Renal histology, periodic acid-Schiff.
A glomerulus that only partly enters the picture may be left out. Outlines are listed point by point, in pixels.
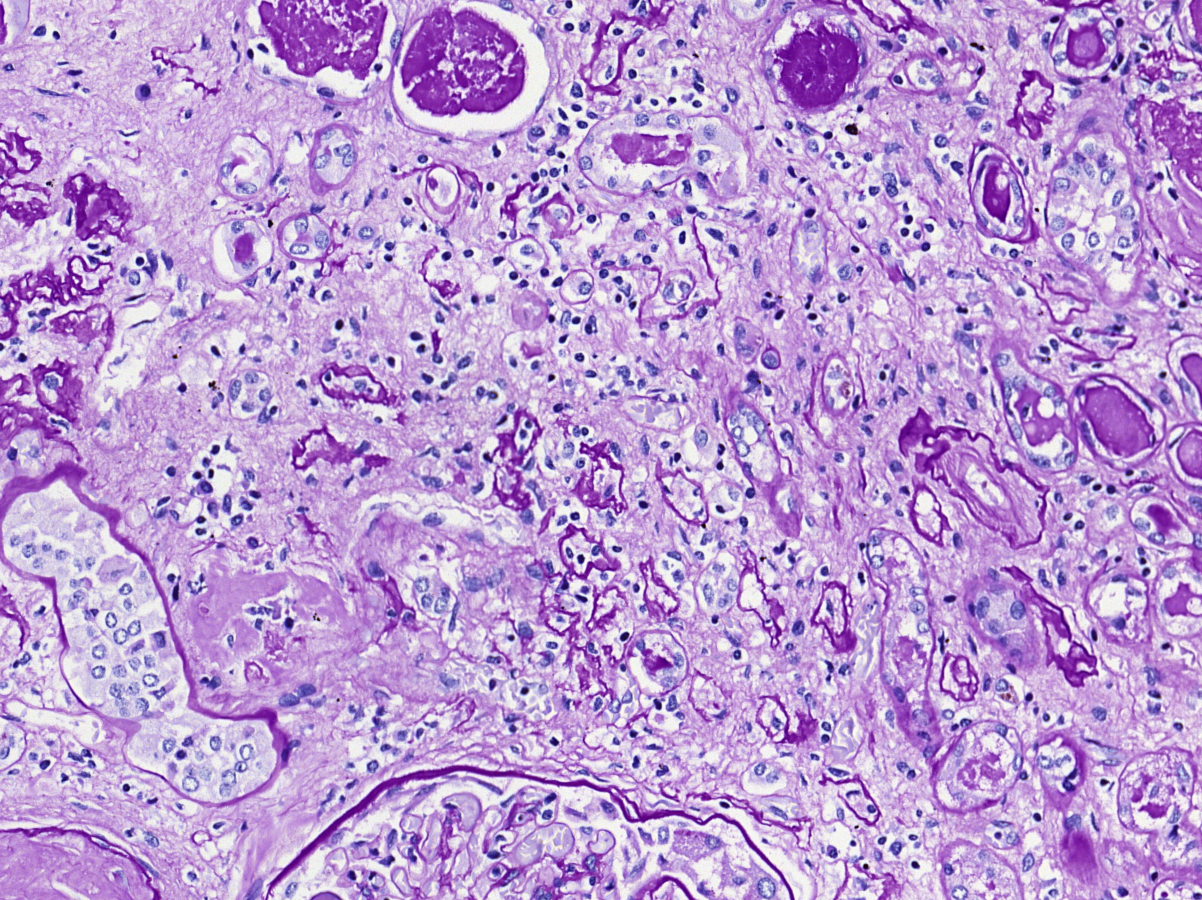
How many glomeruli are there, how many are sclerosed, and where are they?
One normal glomerulus.
Normal:
- 652,847 543,757 342,799 252,899 639,899 (cut by the edge)